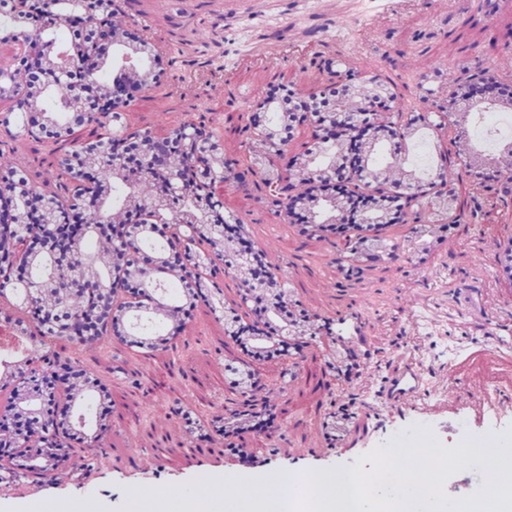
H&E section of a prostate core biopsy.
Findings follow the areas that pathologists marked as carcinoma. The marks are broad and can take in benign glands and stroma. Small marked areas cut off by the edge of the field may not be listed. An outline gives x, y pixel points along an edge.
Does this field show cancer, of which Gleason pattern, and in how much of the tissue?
Yes: adenocarcinoma, Gleason pattern 4.
Pattern 4 in about 60% of the tissue.
Cribriform pattern: absent.
Pattern 4:
0,488 56,490 135,431 141,393 125,367 190,356 214,331 239,384 195,429 185,404 171,409 188,437 281,426 288,401 264,382 299,355 317,417 366,396 384,361 373,325 326,317 275,272 261,237 221,203 226,158 245,162 248,200 306,244 357,254 410,213 404,246 446,258 464,248 474,189 511,183 511,138 494,124 483,135 496,148 473,136 488,113 511,112 511,89 450,118 461,80 435,68 403,84 351,74 311,93 269,78 237,121 190,113 144,139 128,122 172,76 171,52 113,0 0,0